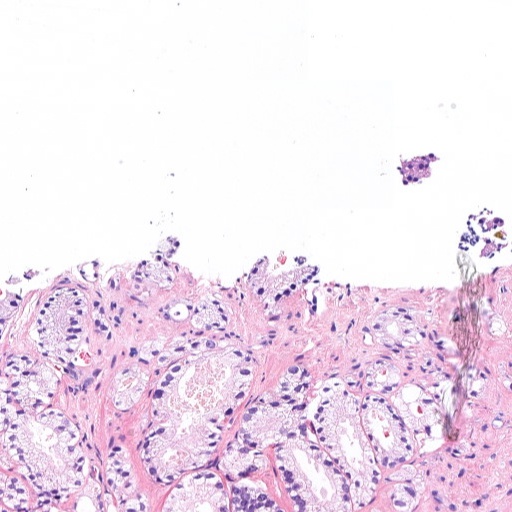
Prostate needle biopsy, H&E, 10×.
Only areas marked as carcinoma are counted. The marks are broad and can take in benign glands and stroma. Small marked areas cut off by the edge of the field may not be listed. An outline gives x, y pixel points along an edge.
Diagnosis: adenocarcinoma
Gleason pattern 3: about 65% of the tissue
Pattern 3:
(0, 318) (0, 511) (176, 511) (188, 483) (211, 492) (211, 511) (420, 511) (428, 470) (458, 441) (423, 371) (430, 312) (412, 303) (373, 325) (372, 359) (342, 377) (298, 362) (264, 402) (255, 335) (223, 299) (169, 323) (127, 286) (50, 282)